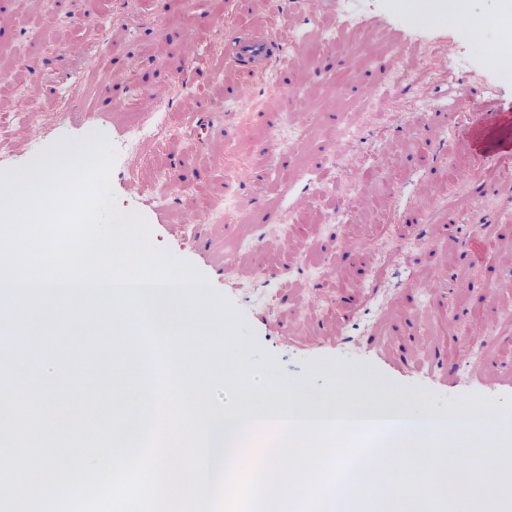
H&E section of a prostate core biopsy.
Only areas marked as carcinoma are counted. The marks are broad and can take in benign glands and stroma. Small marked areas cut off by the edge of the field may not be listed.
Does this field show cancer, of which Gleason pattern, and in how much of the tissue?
No carcinoma. Benign prostate.